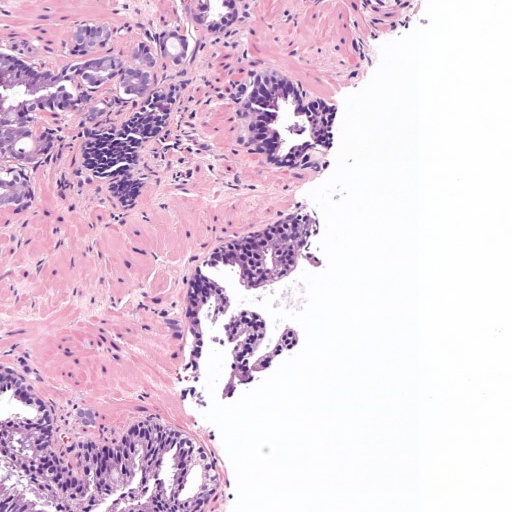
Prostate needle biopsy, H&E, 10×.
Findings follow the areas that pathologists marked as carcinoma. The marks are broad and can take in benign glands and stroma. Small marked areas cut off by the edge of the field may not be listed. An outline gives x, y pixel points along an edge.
Adenocarcinoma, Gleason pattern 3 in about 10% of the tissue.
Pattern 3:
(50, 128) (30, 125) (0, 132) (0, 216) (17, 214) (34, 203) (40, 173) (55, 157) (58, 145)
(187, 32) (163, 26) (147, 40) (132, 41) (117, 40) (113, 26) (105, 18) (85, 18) (72, 26) (67, 39) (74, 60) (72, 72) (85, 98) (85, 122) (111, 119) (151, 92) (161, 73) (183, 66) (190, 50)